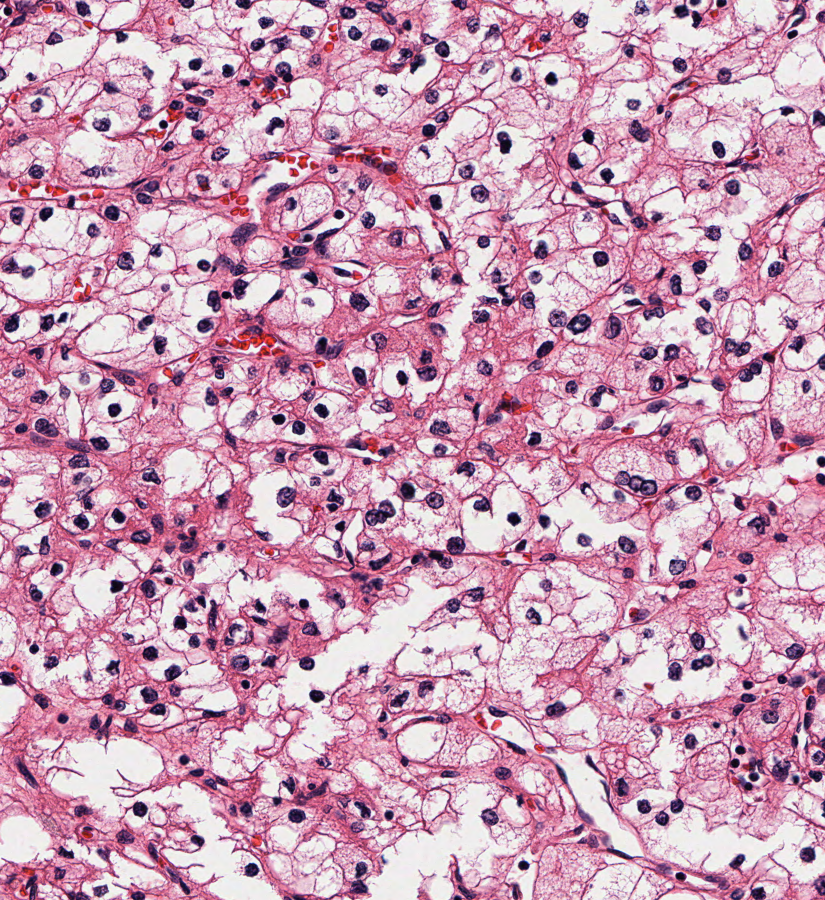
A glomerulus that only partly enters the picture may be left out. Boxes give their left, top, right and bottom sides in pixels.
Kidney section, hematoxylin and eosin.
No glomeruli in this field.